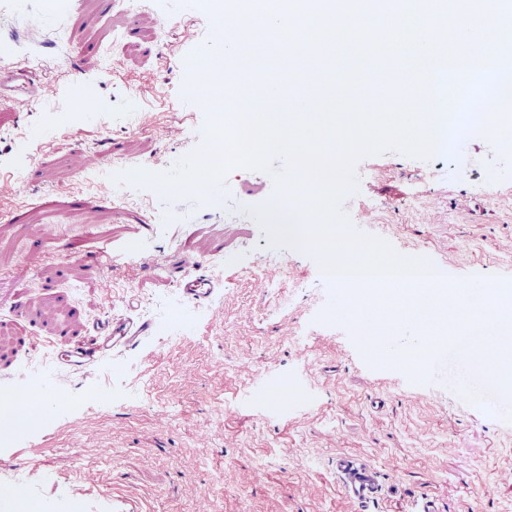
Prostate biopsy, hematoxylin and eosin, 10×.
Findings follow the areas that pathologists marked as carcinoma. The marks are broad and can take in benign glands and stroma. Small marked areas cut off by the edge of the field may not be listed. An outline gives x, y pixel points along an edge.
No carcinoma. Benign prostate.